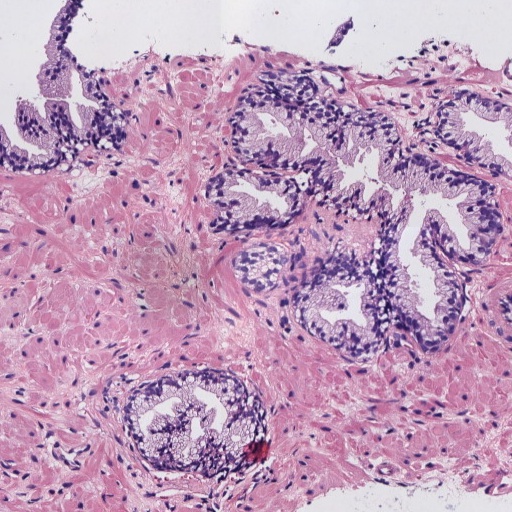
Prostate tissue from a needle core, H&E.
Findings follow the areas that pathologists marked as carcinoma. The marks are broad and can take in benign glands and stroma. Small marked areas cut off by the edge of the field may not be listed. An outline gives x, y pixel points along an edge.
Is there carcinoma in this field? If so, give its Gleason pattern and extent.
Benign prostatic tissue; no carcinoma.